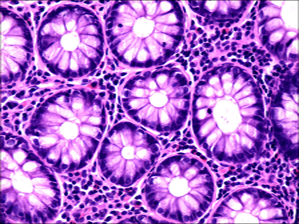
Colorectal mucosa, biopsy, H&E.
Diagnosis: low-grade dysplasia (intraepithelial neoplasia).